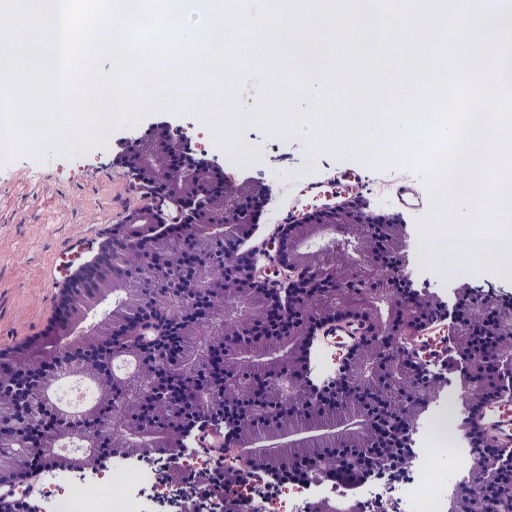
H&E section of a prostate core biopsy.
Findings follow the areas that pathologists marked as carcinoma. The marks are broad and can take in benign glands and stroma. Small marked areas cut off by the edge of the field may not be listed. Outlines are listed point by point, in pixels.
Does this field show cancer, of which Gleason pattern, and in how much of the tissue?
Yes: prostatic adenocarcinoma, Gleason pattern 4.
Pattern 4 in about 80% of the tissue.
There is a cribriform component.
Pattern 4:
0,359 0,511 36,511 47,484 153,464 149,511 281,511 278,496 372,488 457,368 468,455 444,511 511,511 511,302 436,302 347,211 282,213 238,254 255,188 212,180 167,130 131,139 138,203